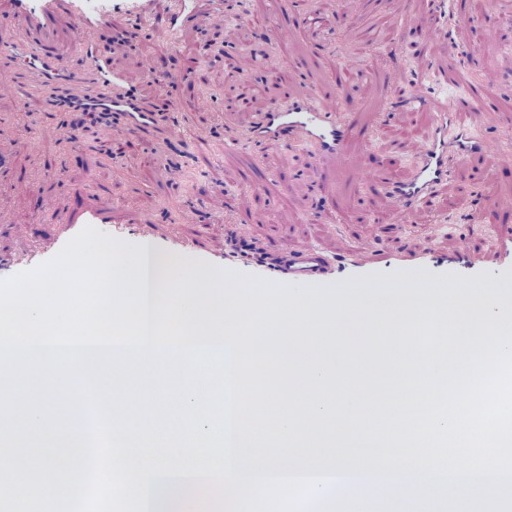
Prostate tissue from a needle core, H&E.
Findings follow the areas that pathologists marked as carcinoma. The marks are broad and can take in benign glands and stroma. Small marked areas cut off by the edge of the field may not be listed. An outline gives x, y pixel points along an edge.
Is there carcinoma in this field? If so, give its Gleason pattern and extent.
Benign prostatic tissue; no carcinoma.